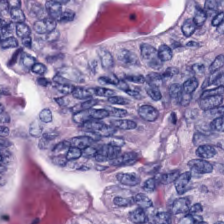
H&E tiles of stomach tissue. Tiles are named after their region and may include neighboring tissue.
Tumor epithelium.
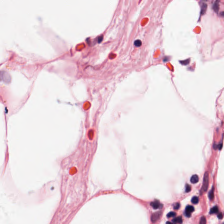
Adipose tissue.
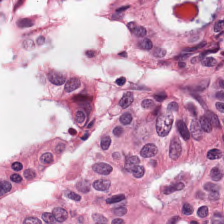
Tumor epithelium.
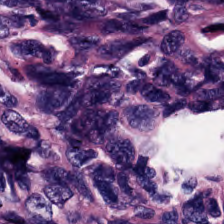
Tumor epithelium.